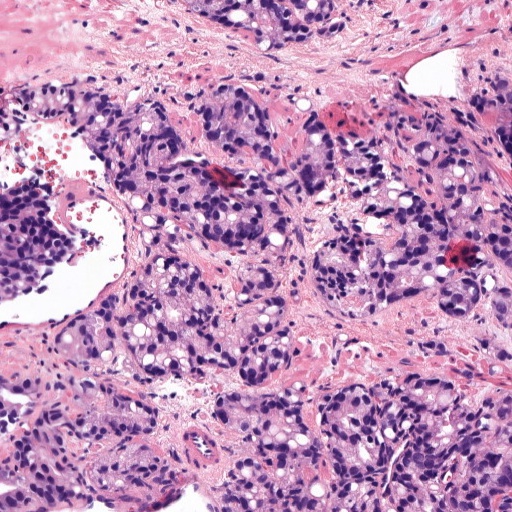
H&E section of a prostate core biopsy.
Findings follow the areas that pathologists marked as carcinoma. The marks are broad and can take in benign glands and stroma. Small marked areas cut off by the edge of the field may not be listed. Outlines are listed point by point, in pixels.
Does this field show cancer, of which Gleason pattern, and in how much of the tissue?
Yes: adenocarcinoma, Gleason pattern 4.
Pattern 4 in about 30% of the tissue.
Pattern 4:
(0, 463) (0, 511) (160, 501) (179, 477) (151, 444) (155, 407) (148, 395) (165, 380) (197, 381) (206, 369) (232, 368) (247, 388) (222, 388) (208, 402) (213, 417) (247, 436) (251, 449) (229, 459) (211, 491) (215, 511) (493, 511) (511, 494) (511, 403) (505, 422) (466, 406) (459, 385) (443, 379) (352, 382) (321, 411) (252, 391) (294, 360) (270, 267) (256, 259) (238, 262) (234, 296) (219, 307) (212, 279) (196, 261) (159, 250) (95, 306) (53, 331) (49, 351) (59, 365) (103, 366) (109, 376) (100, 382) (71, 378) (58, 402) (41, 409)
(121, 0) (237, 34) (249, 34) (260, 52) (277, 52) (292, 43) (313, 38) (333, 38) (346, 24) (337, 0)